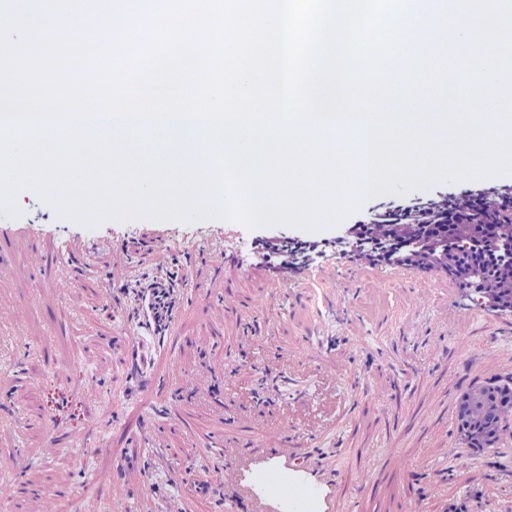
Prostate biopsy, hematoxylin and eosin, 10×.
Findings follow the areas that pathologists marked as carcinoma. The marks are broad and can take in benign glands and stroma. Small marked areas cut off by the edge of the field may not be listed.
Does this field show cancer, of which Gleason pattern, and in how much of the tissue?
Yes: adenocarcinoma, Gleason pattern 4.
Pattern 4 in about 10% of the tissue.
No cribriform glands.